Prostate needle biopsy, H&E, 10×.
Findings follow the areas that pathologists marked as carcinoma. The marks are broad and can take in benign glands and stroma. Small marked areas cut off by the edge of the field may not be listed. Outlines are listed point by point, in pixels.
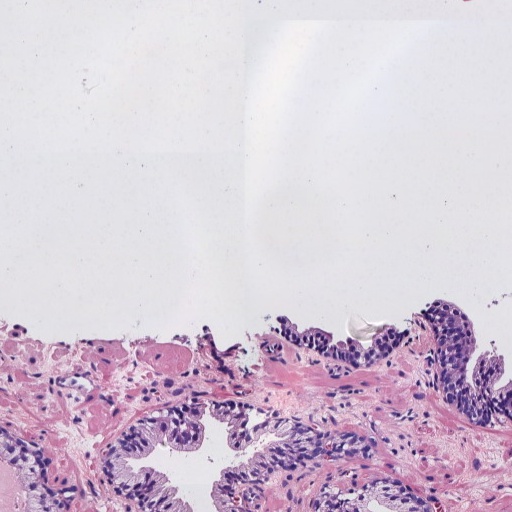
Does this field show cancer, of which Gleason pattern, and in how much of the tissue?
No carcinoma. Benign prostate.